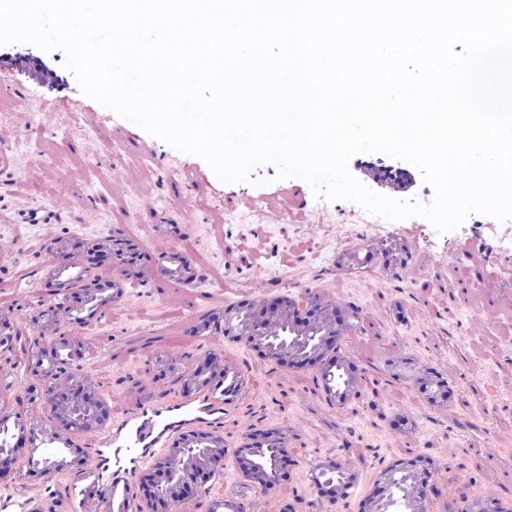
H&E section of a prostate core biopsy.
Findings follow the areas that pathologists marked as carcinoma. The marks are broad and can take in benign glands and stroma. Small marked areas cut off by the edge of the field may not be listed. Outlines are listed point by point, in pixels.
Adenocarcinoma of the prostate, Gleason pattern 3 in about 70% of the tissue.
Pattern 3:
(0, 247) (0, 511) (511, 511) (456, 455) (463, 379) (389, 226) (251, 278) (123, 197)